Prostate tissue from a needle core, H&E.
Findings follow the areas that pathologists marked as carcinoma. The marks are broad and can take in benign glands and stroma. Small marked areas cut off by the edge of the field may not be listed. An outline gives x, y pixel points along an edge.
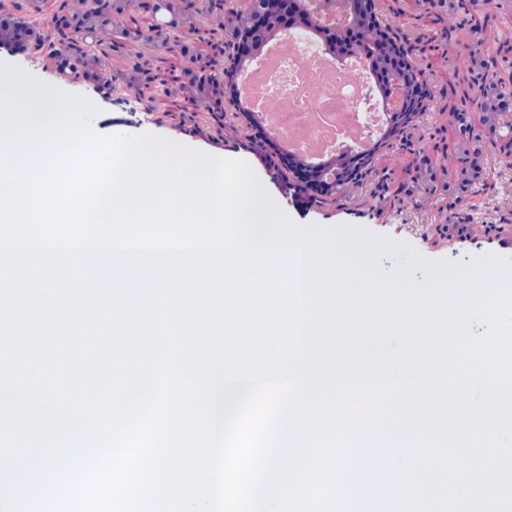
Adenocarcinoma of the prostate, Gleason pattern 4 in nearly all of the tissue.
Pattern 4:
(0, 0) (121, 101) (230, 128) (427, 252) (511, 251) (511, 0)